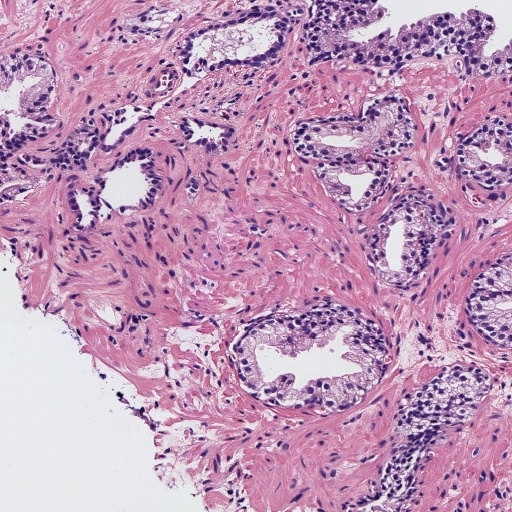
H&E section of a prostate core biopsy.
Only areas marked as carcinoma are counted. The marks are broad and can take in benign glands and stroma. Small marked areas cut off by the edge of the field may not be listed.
No carcinoma. Benign prostate.